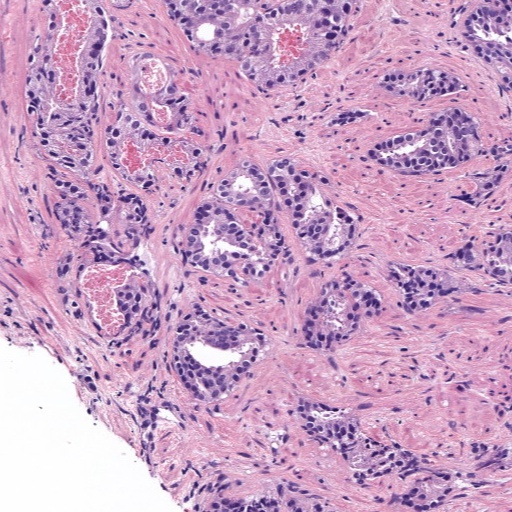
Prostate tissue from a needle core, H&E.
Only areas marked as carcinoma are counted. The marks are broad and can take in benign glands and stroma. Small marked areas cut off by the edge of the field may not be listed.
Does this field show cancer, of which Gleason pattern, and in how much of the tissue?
Yes: adenocarcinoma of the prostate, Gleason patterns 4 and 3.
Pattern 4 in about 35% and pattern 3 in about 5% of the tissue.